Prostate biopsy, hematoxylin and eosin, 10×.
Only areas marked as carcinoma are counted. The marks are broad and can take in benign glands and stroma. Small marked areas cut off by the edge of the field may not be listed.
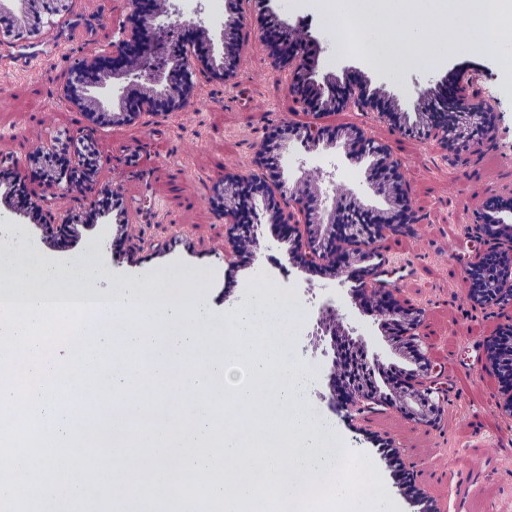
No carcinoma. Benign prostate.